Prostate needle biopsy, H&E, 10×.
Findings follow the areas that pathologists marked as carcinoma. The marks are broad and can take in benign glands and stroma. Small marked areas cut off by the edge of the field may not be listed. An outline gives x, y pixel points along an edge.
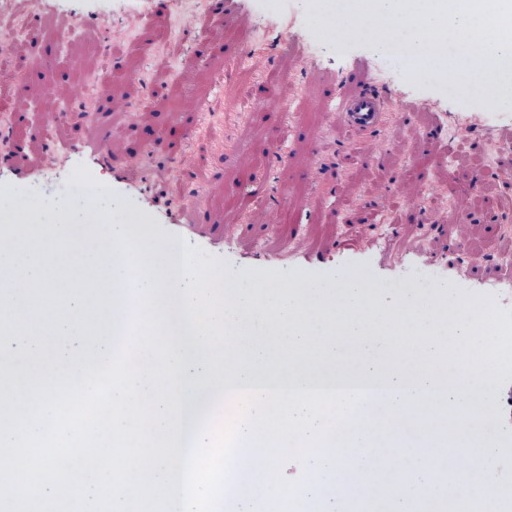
No carcinoma. Benign prostate.